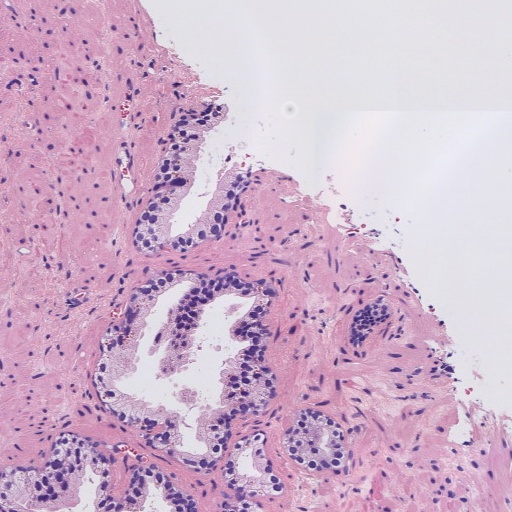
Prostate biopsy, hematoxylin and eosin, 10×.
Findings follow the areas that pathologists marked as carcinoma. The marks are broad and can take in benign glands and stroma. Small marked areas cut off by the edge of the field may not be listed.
Benign prostatic tissue; no carcinoma.